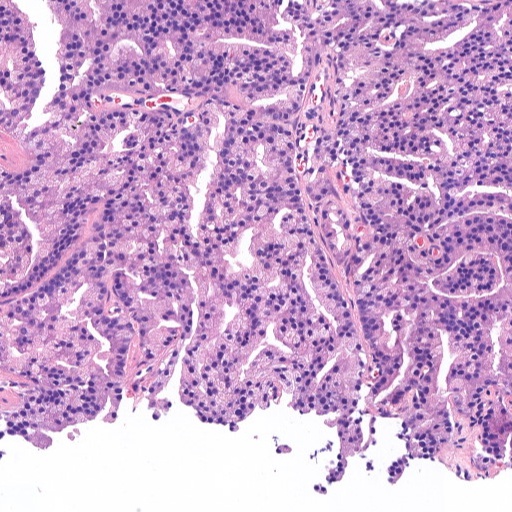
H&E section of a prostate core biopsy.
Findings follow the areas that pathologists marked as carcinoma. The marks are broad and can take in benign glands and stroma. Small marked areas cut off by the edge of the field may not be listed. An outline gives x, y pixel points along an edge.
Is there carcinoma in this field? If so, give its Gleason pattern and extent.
Yes: prostatic adenocarcinoma, Gleason pattern 4.
Pattern 4 in nearly all of the tissue.
Pattern 4:
0,0 0,417 324,397 455,458 511,453 510,2 76,0 73,111 34,146